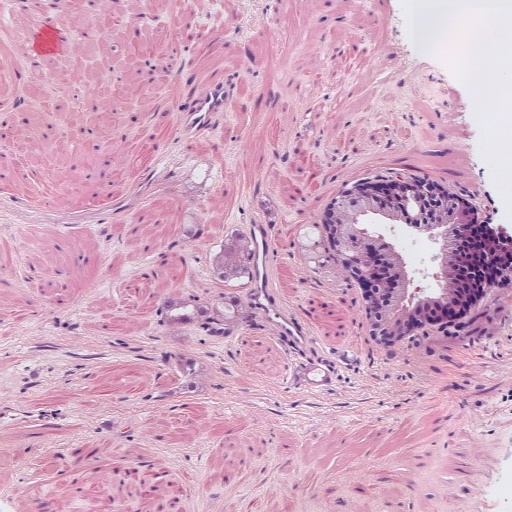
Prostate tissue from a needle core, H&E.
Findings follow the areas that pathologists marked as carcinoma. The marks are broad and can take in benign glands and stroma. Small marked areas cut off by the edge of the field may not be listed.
Diagnosis: adenocarcinoma
Gleason pattern 4: under 5% of the tissue
Cribriform pattern: absent.